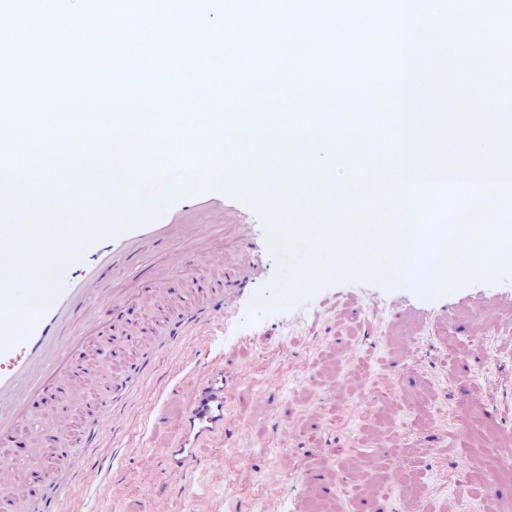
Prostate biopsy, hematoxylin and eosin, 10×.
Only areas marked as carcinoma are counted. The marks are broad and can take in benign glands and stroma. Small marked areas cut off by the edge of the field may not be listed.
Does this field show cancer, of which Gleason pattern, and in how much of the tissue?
No carcinoma. Benign prostate.